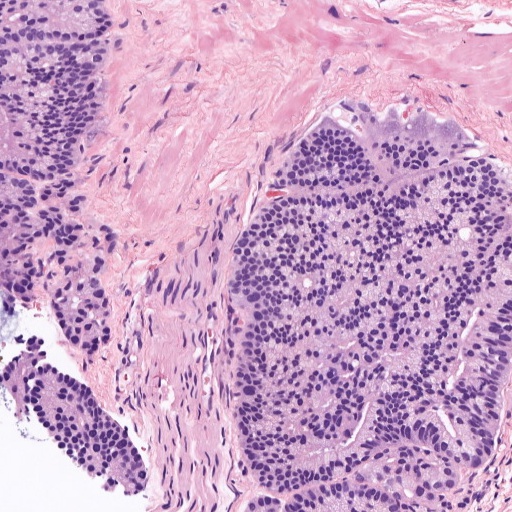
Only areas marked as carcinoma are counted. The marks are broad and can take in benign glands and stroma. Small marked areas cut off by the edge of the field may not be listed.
H&E section of a prostate core biopsy.
Prostatic adenocarcinoma, Gleason pattern 4 in about 50% of the tissue.
There is a cribriform component.